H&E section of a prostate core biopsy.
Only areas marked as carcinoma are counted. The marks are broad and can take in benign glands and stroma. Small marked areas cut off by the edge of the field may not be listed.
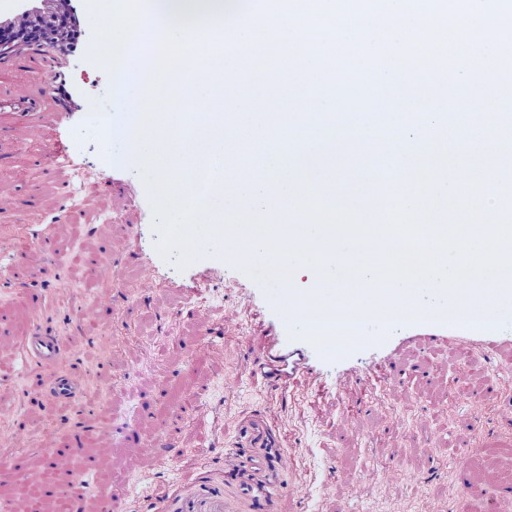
Benign prostatic tissue; no carcinoma.